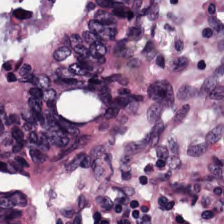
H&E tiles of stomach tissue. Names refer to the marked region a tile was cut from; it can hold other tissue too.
Tissue type: tumor epithelium.
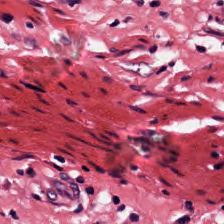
Tissue type: muscle.